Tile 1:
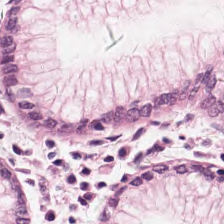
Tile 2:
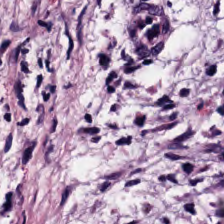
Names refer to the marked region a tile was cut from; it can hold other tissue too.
Stomach tissue of gastric cancer patients, hematoxylin and eosin.
Tile 1: normal gastric mucosa.
Tile 2: stroma.